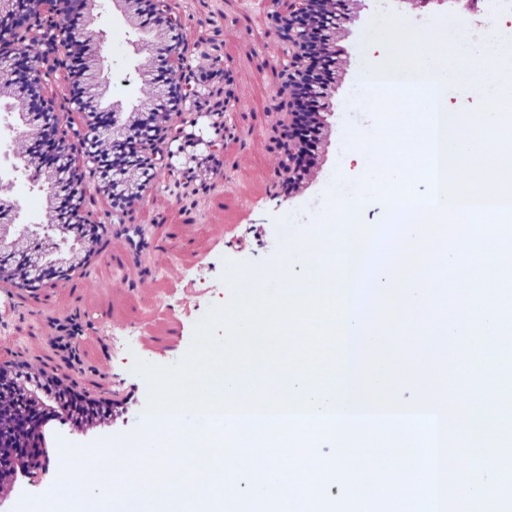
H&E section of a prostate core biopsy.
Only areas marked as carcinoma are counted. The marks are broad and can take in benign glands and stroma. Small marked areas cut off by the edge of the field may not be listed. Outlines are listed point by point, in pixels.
No carcinoma. Benign prostate.